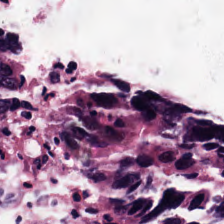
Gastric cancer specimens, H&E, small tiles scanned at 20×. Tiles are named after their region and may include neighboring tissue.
Tissue class: tumor epithelium.
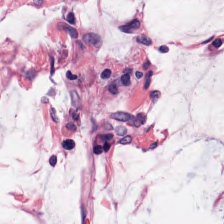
Tissue class: mucin.
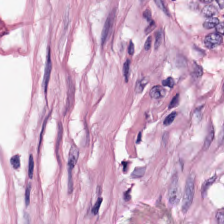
Tissue class: stroma.
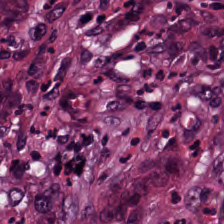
Tissue class: tumor epithelium.